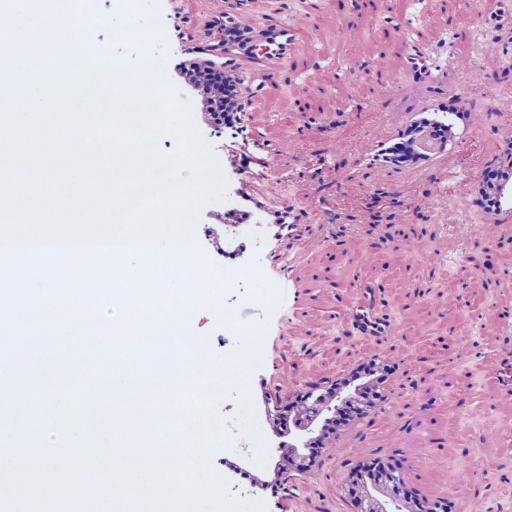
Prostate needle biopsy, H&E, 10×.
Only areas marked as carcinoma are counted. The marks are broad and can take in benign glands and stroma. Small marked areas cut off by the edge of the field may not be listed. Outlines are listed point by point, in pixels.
No carcinoma. Benign prostate.